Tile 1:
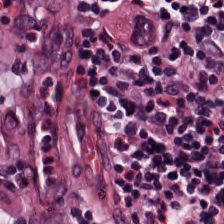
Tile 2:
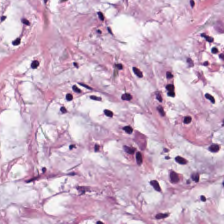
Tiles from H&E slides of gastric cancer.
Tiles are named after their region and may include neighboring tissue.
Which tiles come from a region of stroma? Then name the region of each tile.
None of them.
Tile 1: lymphocyte aggregate.
Tile 2: mucus.